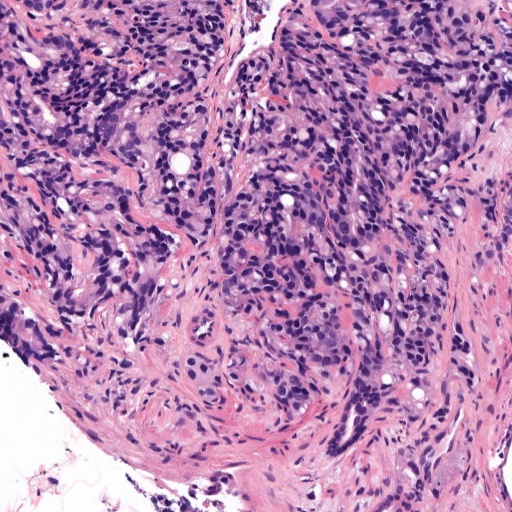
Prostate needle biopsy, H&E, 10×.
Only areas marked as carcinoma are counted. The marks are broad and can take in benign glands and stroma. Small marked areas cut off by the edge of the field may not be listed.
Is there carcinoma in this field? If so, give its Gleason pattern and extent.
Yes: adenocarcinoma of the prostate, Gleason pattern 4.
Pattern 4 in about 25% of the tissue.
No cribriform glands.